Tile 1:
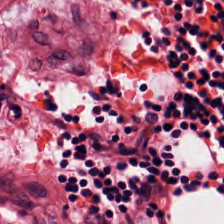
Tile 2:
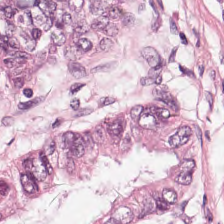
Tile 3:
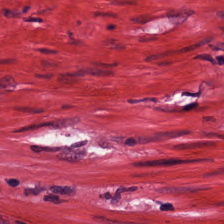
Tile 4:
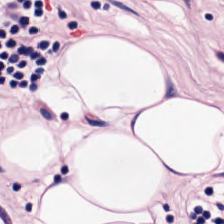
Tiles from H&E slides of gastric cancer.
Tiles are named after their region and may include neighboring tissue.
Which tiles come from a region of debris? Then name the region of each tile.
None of them.
Tile 1: lymphocyte aggregate.
Tile 2: tumor epithelium.
Tile 3: muscle.
Tile 4: adipose tissue.